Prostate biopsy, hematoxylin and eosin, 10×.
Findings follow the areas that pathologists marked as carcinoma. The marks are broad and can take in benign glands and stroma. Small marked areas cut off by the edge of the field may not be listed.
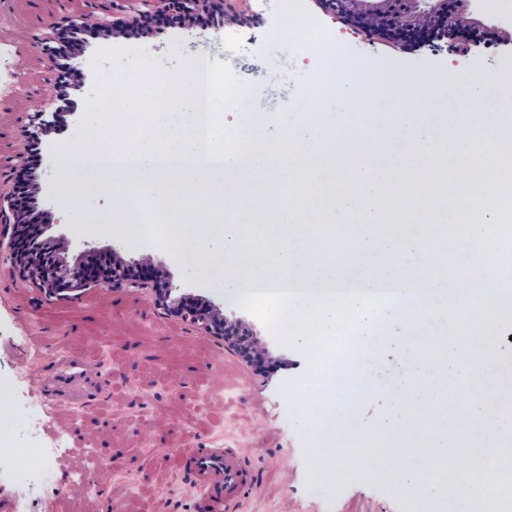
No carcinoma. Benign prostate.